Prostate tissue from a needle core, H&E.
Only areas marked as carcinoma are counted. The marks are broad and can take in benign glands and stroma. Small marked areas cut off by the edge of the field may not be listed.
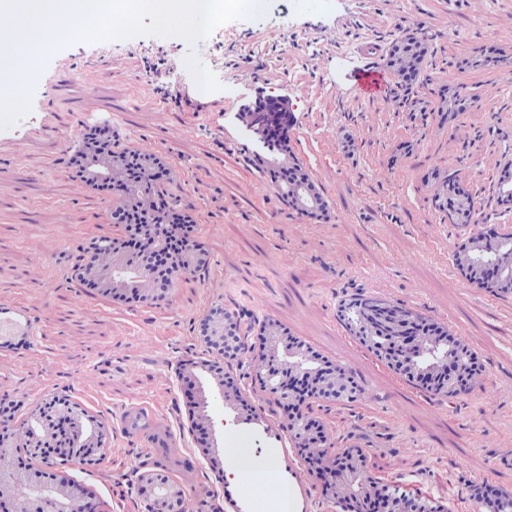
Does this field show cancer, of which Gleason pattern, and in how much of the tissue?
Yes: adenocarcinoma of the prostate, Gleason pattern 4.
Pattern 4 in about 55% of the tissue.